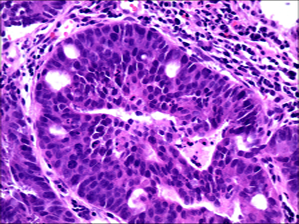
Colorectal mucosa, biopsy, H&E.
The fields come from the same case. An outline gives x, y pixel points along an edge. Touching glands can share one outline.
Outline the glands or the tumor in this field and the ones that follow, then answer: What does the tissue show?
Tumor epithelium in the picture above:
0,36 4,35 7,26 52,21 65,0 0,0
0,75 0,188 12,186 12,173 19,185 34,192 16,190 9,199 0,197 0,223 73,223 28,146 21,113 24,100 12,79
57,43 36,81 36,126 68,187 126,223 279,223 255,158 267,124 255,92 128,20
283,125 274,132 267,146 283,164 282,173 298,199 298,126
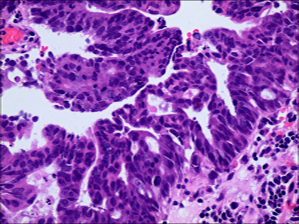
Tumor epithelium in the picture above:
19,0 0,0 0,28 4,26 5,21 15,12
0,202 10,211 30,205 37,188 27,176 53,163 60,223 155,223 185,166 196,174 208,166 214,183 246,145 259,113 287,104 298,88 298,0 284,0 285,11 239,36 212,29 184,46 178,28 154,31 139,11 171,14 179,0 23,0 35,22 94,40 94,59 51,52 36,59 52,102 98,111 142,89 132,105 95,124 96,159 91,140 52,124 37,149 12,155 0,145; excluding 95,160 96,161 96,164 94,168 91,171 88,180 88,190 90,194 91,200 95,208 93,209 88,206 77,205 76,202 77,201 77,198 79,193 79,188 82,179 88,170 90,164; excluding 173,61 174,69 177,71 175,73 171,74 162,83 158,83 155,85 146,83 147,79 150,76 157,77 162,75 169,60 171,59
22,56 16,60 6,59 4,63 0,61 0,93 12,86 30,86 36,81 31,76 26,67 26,61
37,118 29,117 22,111 16,116 0,115 0,140 12,141 17,136 28,137 32,124
212,0 215,11 239,22 258,16 265,9 278,5 277,0
Colorectal adenocarcinoma.